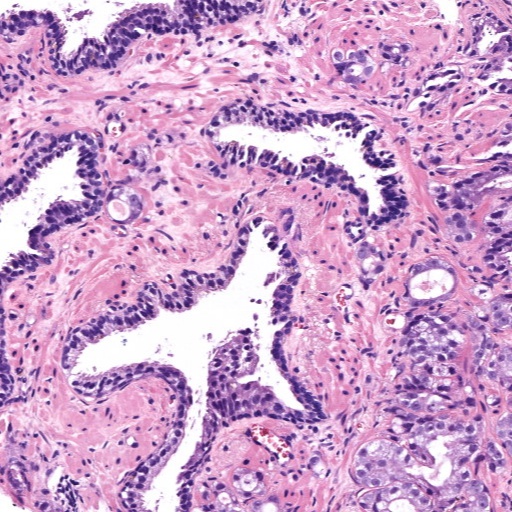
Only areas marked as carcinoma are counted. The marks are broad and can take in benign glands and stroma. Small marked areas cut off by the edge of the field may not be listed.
Prostate tissue from a needle core, H&E.
Prostatic adenocarcinoma, Gleason pattern 4 in about 10% of the tissue.
No cribriform glands.